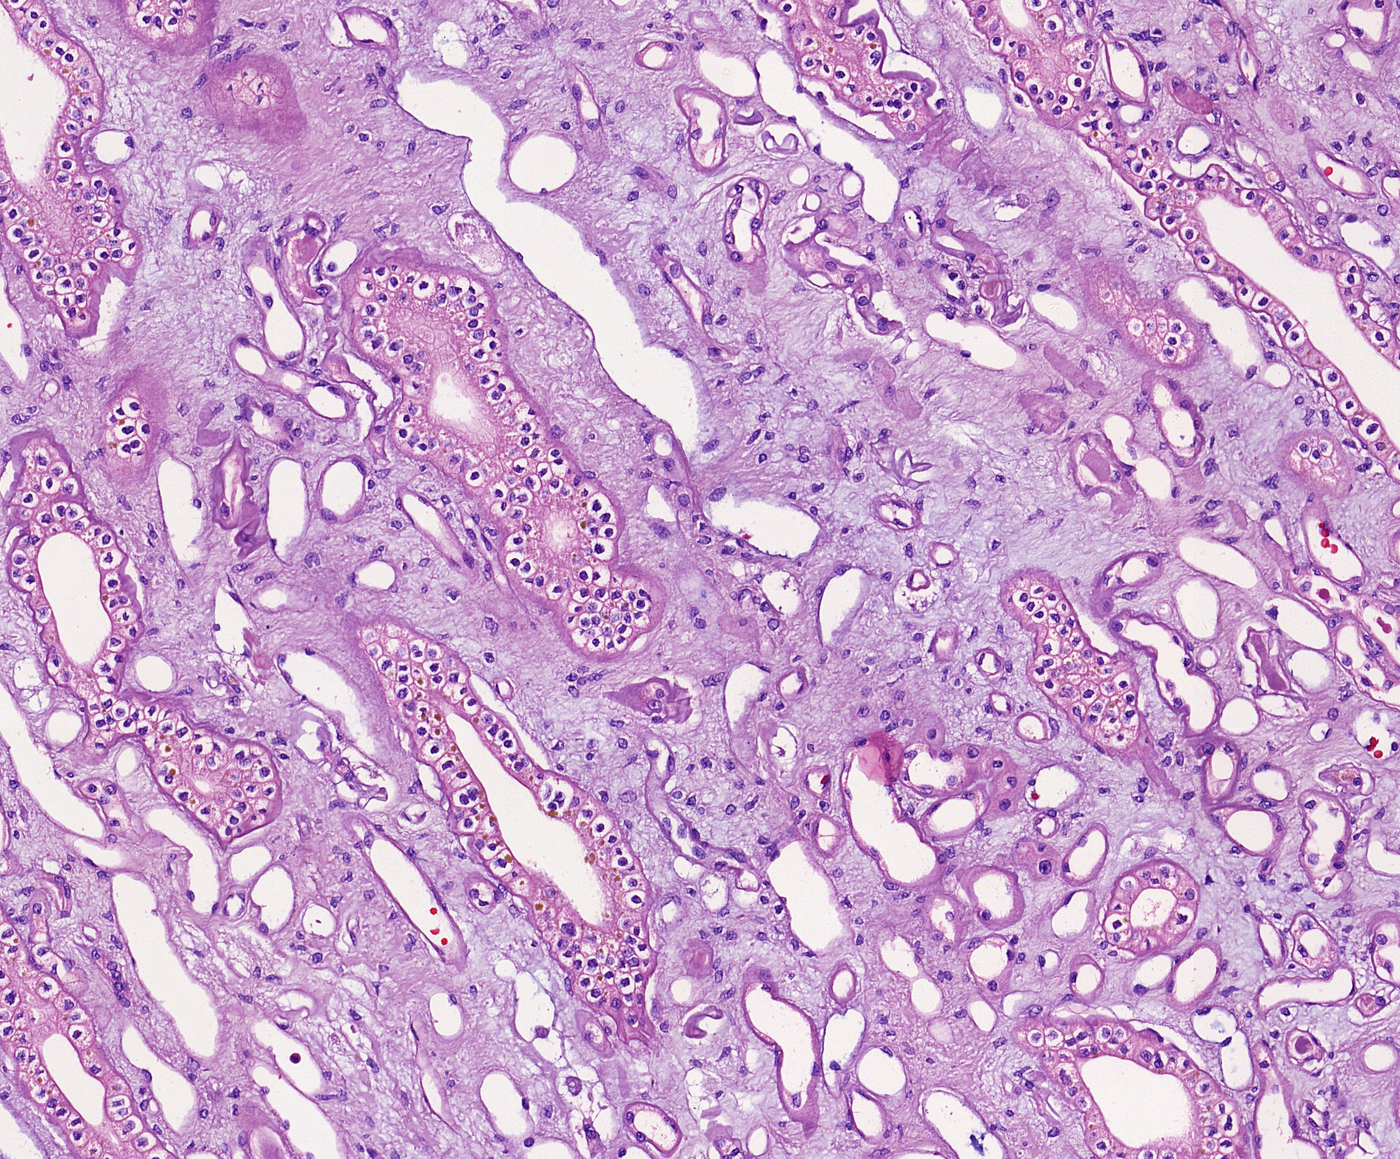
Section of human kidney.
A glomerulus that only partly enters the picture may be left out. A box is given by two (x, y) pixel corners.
This field holds no glomerulus.